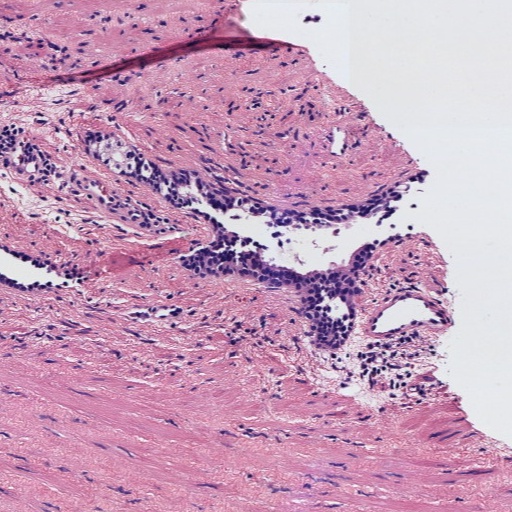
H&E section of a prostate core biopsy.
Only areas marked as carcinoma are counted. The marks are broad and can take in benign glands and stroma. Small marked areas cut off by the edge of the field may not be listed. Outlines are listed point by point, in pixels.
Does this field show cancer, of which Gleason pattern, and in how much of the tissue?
Benign prostatic tissue; no carcinoma.